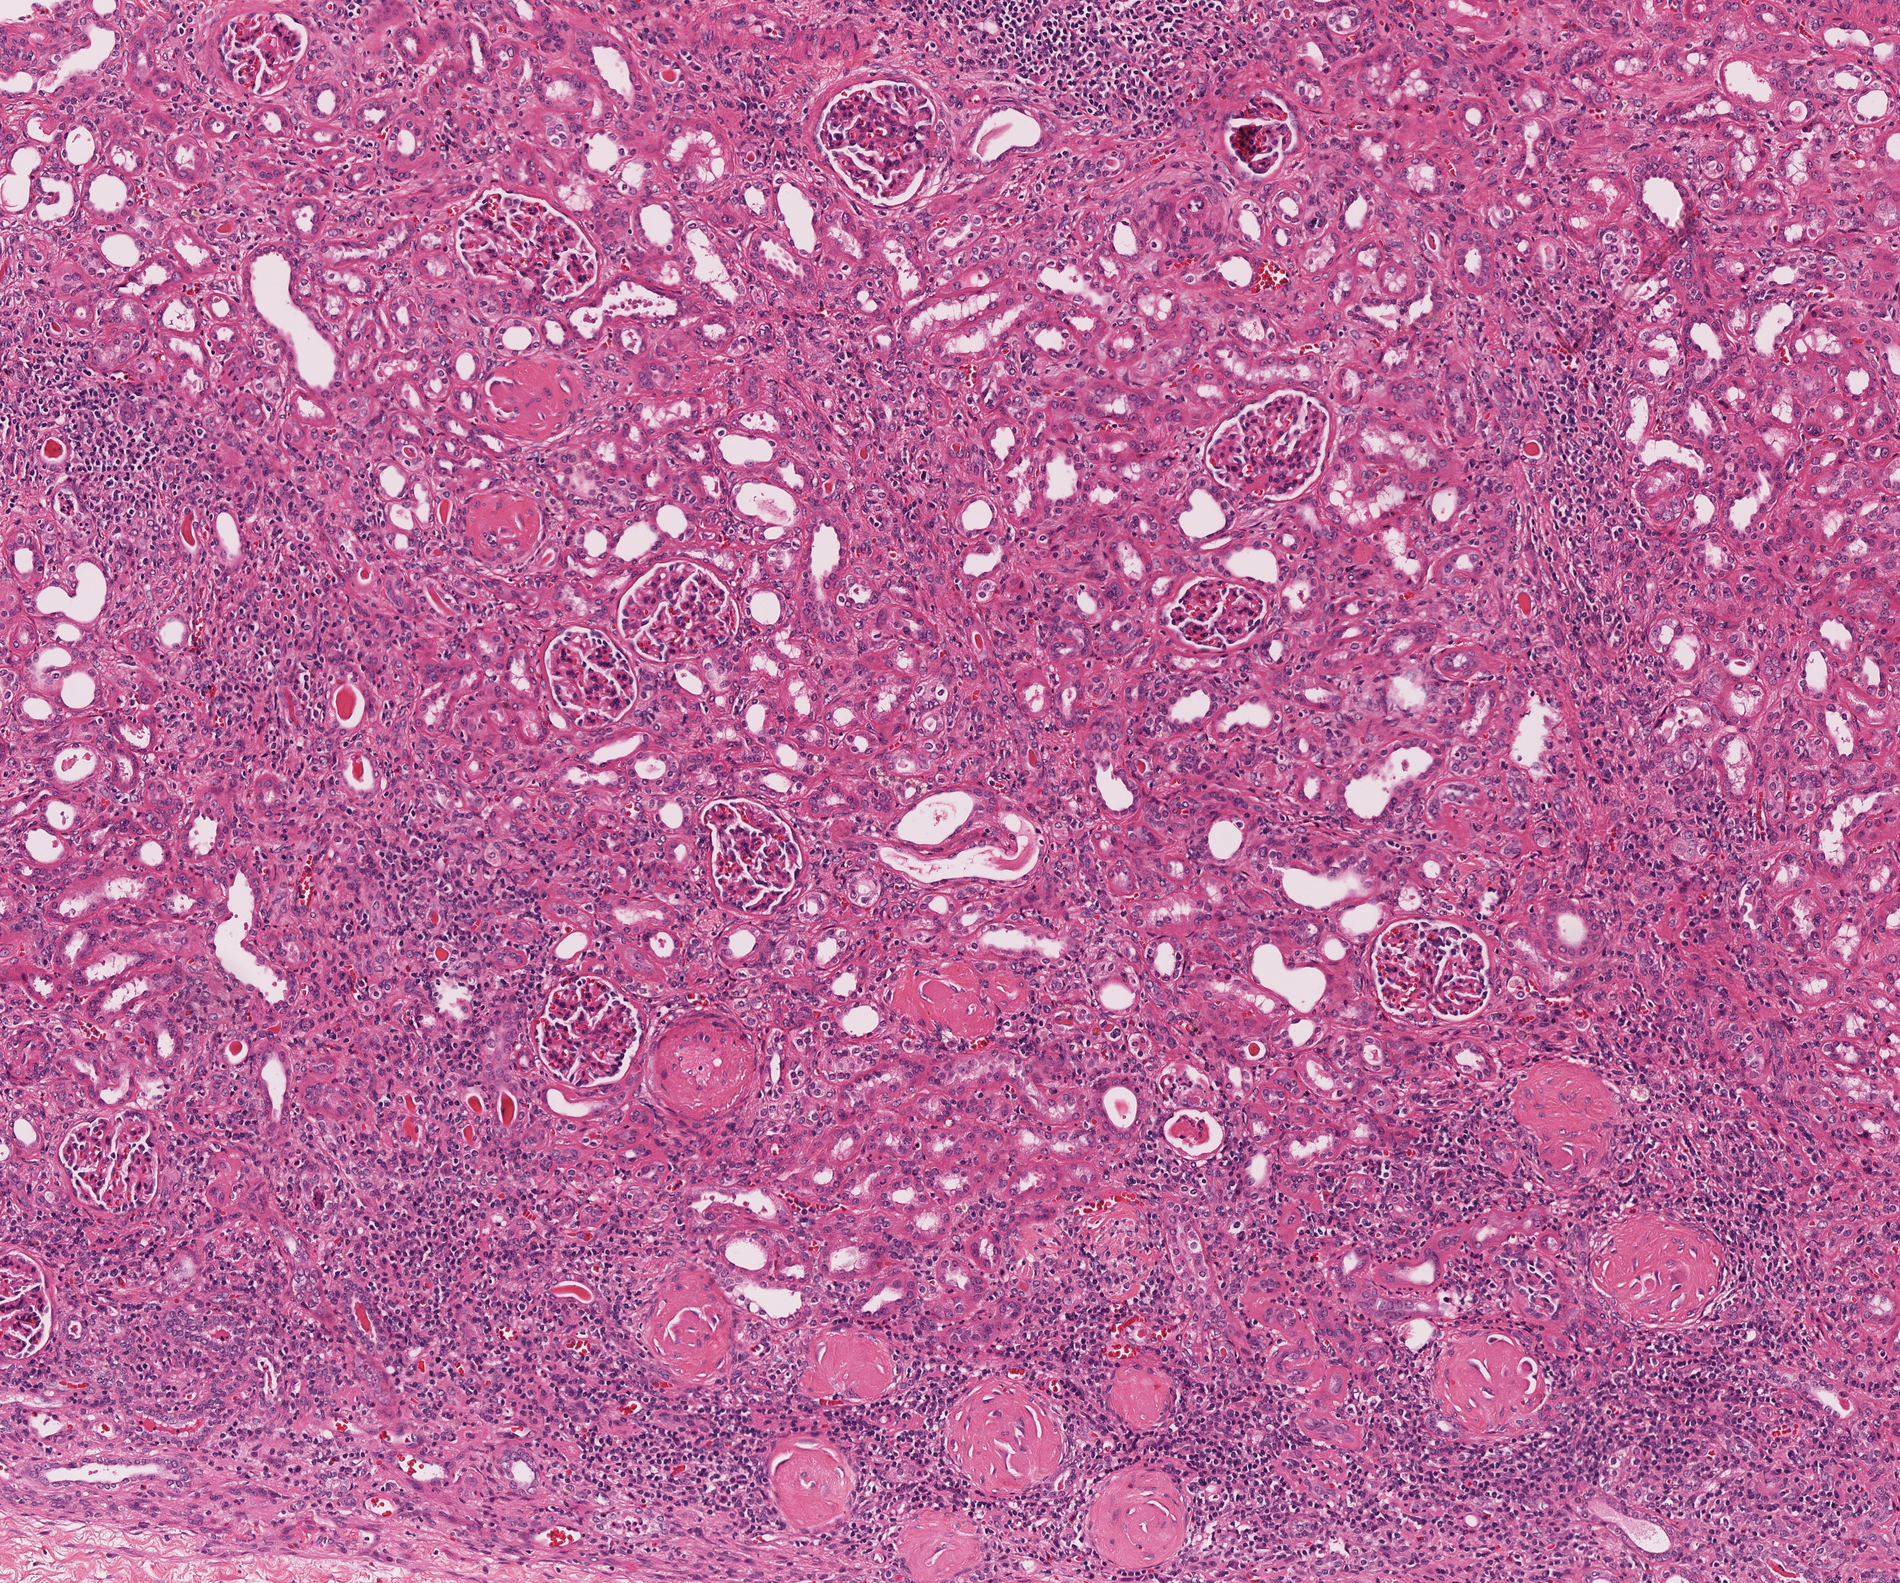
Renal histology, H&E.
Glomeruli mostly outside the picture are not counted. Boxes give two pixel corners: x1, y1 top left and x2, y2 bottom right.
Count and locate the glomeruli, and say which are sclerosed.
27 glomeruli: 13 non-sclerosed and 14 sclerotic, so 52% are sclerotic.
Non-sclerosed:
- x1=0 y1=1243 x2=62 y2=1365 (cut by the edge)
- x1=53 y1=1107 x2=163 y2=1220
- x1=207 y1=0 x2=324 y2=99 (cut by the edge)
- x1=451 y1=180 x2=609 y2=300
- x1=529 y1=974 x2=650 y2=1090
- x1=534 y1=626 x2=644 y2=735
- x1=608 y1=554 x2=750 y2=668
- x1=703 y1=784 x2=817 y2=925
- x1=809 y1=71 x2=953 y2=212
- x1=1168 y1=576 x2=1273 y2=656
- x1=1201 y1=386 x2=1340 y2=510
- x1=1225 y1=86 x2=1309 y2=185
- x1=1368 y1=921 x2=1497 y2=1028
Sclerotic:
- x1=461 y1=485 x2=550 y2=573
- x1=475 y1=351 x2=600 y2=447
- x1=646 y1=1263 x2=739 y2=1385
- x1=653 y1=1006 x2=767 y2=1119
- x1=760 y1=1436 x2=860 y2=1541
- x1=802 y1=1333 x2=906 y2=1405
- x1=876 y1=959 x2=1029 y2=1051
- x1=892 y1=1498 x2=998 y2=1582 (cut by the edge)
- x1=948 y1=1377 x2=1076 y2=1501
- x1=1073 y1=1466 x2=1195 y2=1571
- x1=1111 y1=1364 x2=1181 y2=1434
- x1=1437 y1=1324 x2=1553 y2=1437
- x1=1514 y1=1056 x2=1635 y2=1179
- x1=1585 y1=1218 x2=1738 y2=1326